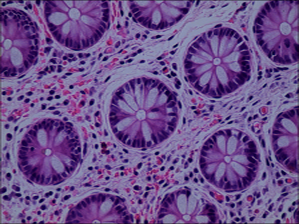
Colorectal biopsy, H&E, 400×.
Findings: benign colorectal glands without dysplasia.